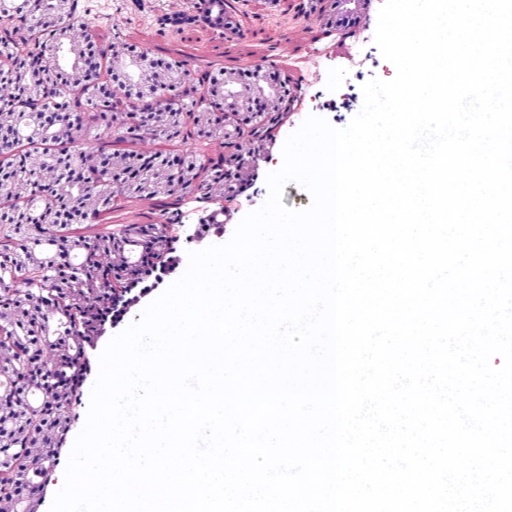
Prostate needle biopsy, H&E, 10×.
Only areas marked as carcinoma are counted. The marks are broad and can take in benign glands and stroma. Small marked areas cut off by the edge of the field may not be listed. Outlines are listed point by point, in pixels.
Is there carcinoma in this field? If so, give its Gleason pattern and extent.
Yes: adenocarcinoma, Gleason pattern 4.
Pattern 4 in nearly all of the tissue.
Pattern 4:
(359, 0) (0, 0) (0, 511)